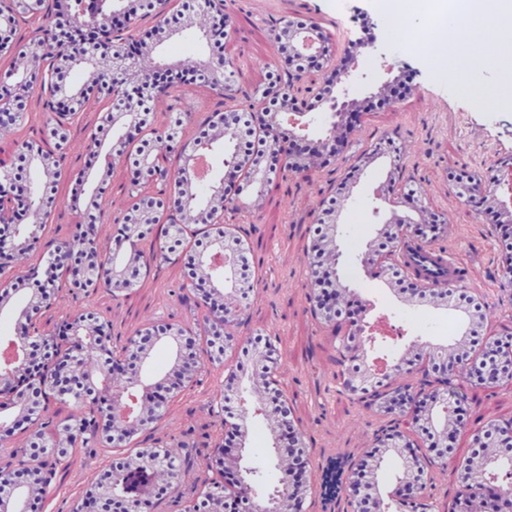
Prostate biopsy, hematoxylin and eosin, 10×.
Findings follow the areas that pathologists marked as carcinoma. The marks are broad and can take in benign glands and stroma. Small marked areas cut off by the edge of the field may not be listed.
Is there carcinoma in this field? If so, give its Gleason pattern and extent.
Yes: adenocarcinoma, Gleason pattern 3.
Pattern 3 in about 80% of the tissue.